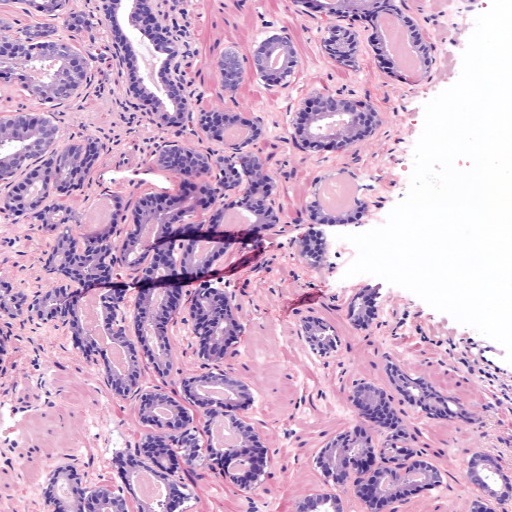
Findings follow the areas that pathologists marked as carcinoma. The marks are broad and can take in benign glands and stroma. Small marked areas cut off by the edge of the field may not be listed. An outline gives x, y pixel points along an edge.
Prostate needle biopsy, H&E, 10×.
Adenocarcinoma, Gleason pattern 3 in about 15% of the tissue.
Pattern 3:
(80, 40) (36, 44) (0, 39) (0, 183) (4, 182) (3, 209) (8, 217) (20, 219) (39, 212) (51, 196) (53, 147) (62, 116) (96, 61)
(255, 391) (235, 376) (222, 373) (186, 376) (166, 389) (148, 388) (140, 397) (139, 415) (154, 438) (111, 449) (109, 460) (119, 482) (91, 488) (77, 462) (64, 459) (48, 483) (52, 511) (185, 511) (197, 507) (200, 498) (176, 485) (182, 463) (175, 447) (177, 431) (202, 410) (242, 411) (256, 399)
(511, 476) (476, 449) (459, 466) (375, 466) (356, 486) (304, 499) (291, 511) (511, 511)